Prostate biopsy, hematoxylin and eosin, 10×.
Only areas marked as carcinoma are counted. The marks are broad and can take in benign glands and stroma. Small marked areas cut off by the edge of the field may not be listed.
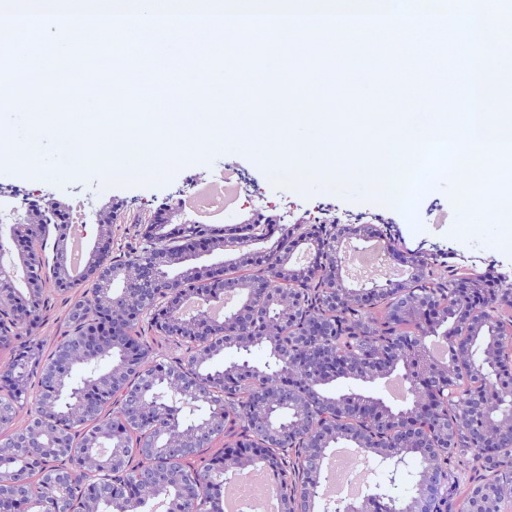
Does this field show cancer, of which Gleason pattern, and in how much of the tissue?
Yes: adenocarcinoma, Gleason pattern 3.
Pattern 3 in nearly all of the tissue.